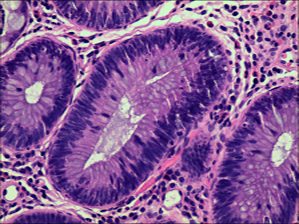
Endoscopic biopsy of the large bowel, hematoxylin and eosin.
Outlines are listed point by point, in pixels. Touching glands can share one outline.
Diagnosis: low-grade dysplasia (intraepithelial neoplasia).
Epithelium:
(25, 0) (0, 0) (0, 53) (8, 50) (21, 35) (29, 18)
(58, 43) (31, 41) (0, 66) (0, 141) (15, 149) (28, 148) (47, 133) (72, 96) (76, 64) (71, 51)
(12, 223) (80, 223) (80, 220) (70, 214) (61, 212) (51, 214) (35, 212) (30, 216) (21, 215)
(215, 37) (174, 25) (98, 57) (51, 148) (55, 187) (87, 207) (135, 190) (221, 90) (226, 51)
(50, 0) (59, 14) (90, 31) (124, 27) (161, 3) (160, 0)
(205, 141) (196, 142) (192, 147) (185, 149) (182, 153) (182, 169) (189, 172) (192, 176) (205, 173) (211, 167) (210, 157) (212, 150)
(298, 85) (275, 87) (250, 102) (218, 169) (217, 223) (291, 223) (298, 203)